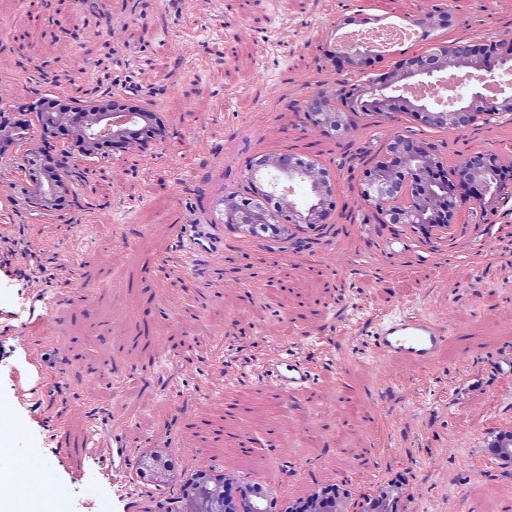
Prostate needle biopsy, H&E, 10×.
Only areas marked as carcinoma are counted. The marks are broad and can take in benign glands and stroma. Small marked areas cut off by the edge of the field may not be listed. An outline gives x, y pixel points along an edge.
Adenocarcinoma, Gleason pattern 3 in about 30% of the tissue.
Pattern 3:
117,454 120,477 148,511 407,511 414,487 410,469 392,464 358,481 320,482 283,504 277,486 251,464 199,454 167,432 136,434
201,197 242,238 413,254 487,232 511,212 511,23 465,27 444,0 336,0 298,39 299,131